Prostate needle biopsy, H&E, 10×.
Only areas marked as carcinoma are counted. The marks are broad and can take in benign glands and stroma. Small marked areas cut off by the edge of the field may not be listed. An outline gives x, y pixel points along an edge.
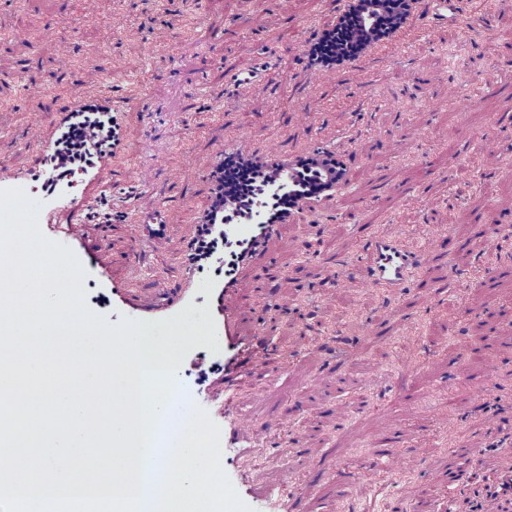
No carcinoma. Benign prostate.